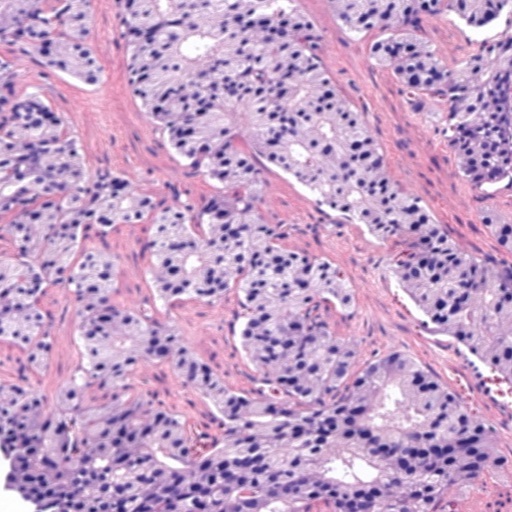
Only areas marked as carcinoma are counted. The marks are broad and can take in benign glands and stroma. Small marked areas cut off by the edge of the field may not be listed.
Prostate biopsy, hematoxylin and eosin, 10×.
Adenocarcinoma, Gleason pattern 4 in about 20% of the tissue.
No cribriform glands.